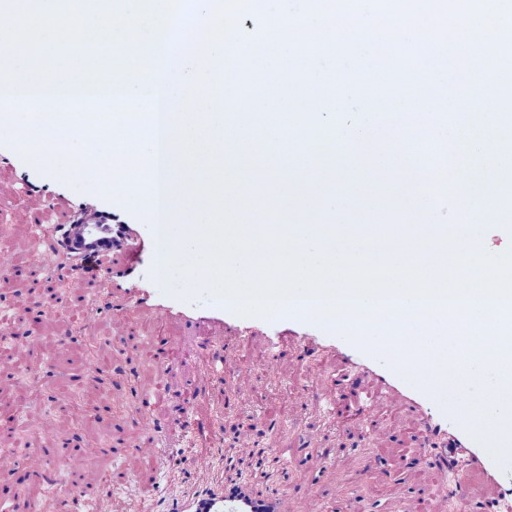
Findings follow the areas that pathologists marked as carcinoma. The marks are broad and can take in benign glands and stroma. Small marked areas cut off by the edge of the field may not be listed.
Prostate needle biopsy, H&E, 10×.
No carcinoma. Benign prostate.